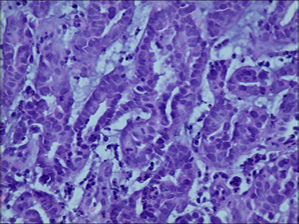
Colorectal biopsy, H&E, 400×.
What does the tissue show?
Colorectal adenocarcinoma.